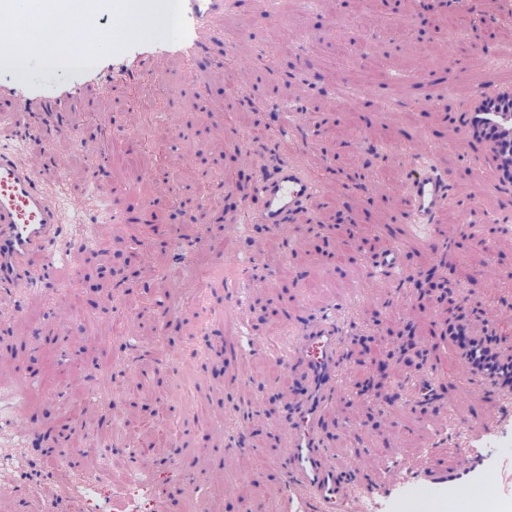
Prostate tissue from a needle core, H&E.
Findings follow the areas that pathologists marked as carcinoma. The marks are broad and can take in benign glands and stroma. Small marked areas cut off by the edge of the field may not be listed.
Benign prostatic tissue; no carcinoma.